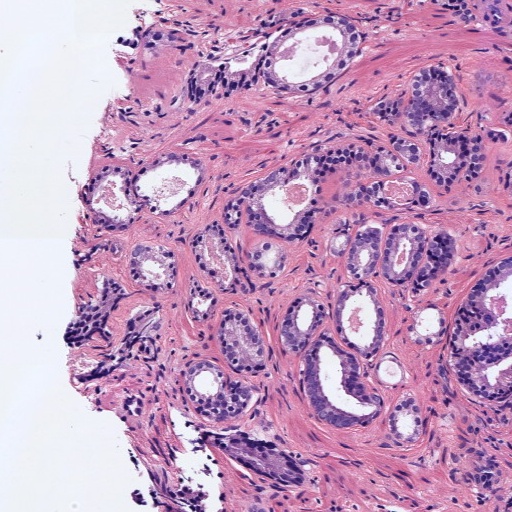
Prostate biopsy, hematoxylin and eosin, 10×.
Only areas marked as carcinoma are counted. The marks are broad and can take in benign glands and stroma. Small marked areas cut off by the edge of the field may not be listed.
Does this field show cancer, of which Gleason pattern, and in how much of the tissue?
Yes: adenocarcinoma, Gleason pattern 3.
Pattern 3 in about 45% of the tissue.